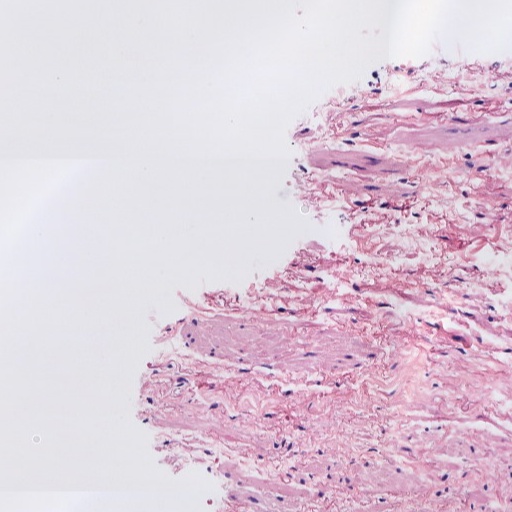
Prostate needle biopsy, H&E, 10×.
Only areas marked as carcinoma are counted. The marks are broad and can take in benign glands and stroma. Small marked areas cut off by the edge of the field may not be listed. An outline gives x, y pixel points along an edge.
Benign prostatic tissue; no carcinoma.